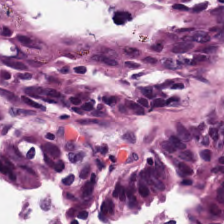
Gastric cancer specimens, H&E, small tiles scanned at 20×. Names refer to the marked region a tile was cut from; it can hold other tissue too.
Tumor epithelium.
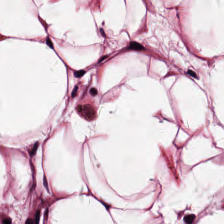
Adipose tissue.
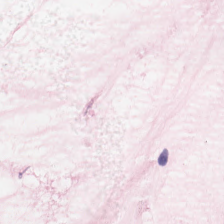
Mucus.
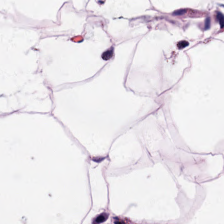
Adipose tissue.